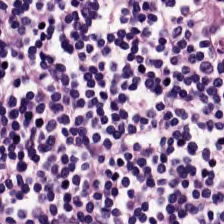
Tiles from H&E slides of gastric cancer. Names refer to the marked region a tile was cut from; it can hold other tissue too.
Tissue type: lymphocyte aggregate.